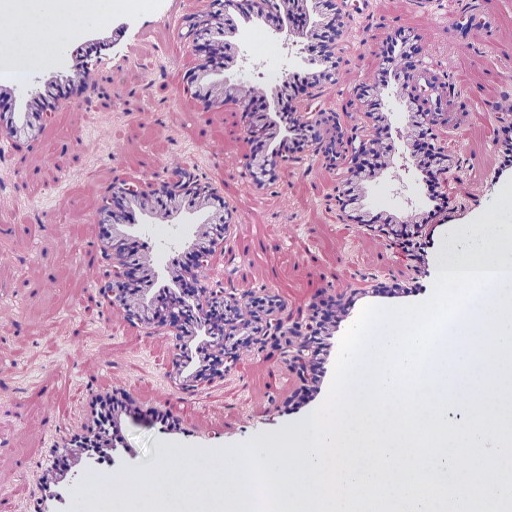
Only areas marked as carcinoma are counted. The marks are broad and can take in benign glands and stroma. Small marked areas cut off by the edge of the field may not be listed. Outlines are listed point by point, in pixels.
Prostate tissue from a needle core, H&E.
No carcinoma. Benign prostate.